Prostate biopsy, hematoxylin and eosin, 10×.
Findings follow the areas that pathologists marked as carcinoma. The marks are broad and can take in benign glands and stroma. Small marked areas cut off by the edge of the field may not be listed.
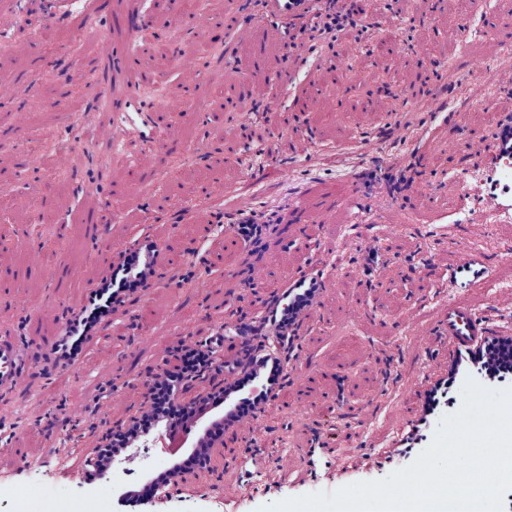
No carcinoma. Benign prostate.